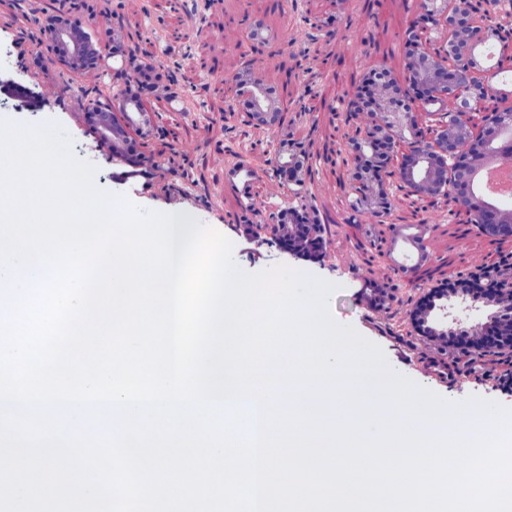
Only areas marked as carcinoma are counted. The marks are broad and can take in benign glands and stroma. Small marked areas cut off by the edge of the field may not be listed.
Prostate biopsy, hematoxylin and eosin, 10×.
Prostatic adenocarcinoma, Gleason pattern 4 in about 80% of the tissue.
No cribriform glands.